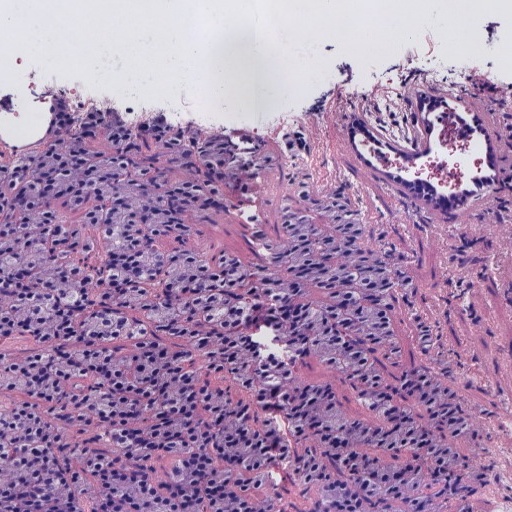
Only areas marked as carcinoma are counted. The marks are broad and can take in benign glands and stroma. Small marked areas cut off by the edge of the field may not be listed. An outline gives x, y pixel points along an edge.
Prostate biopsy, hematoxylin and eosin, 10×.
Adenocarcinoma, Gleason pattern 5 in about 75% of the tissue.
Pattern 5:
0,142 0,511 508,511 382,189 92,109